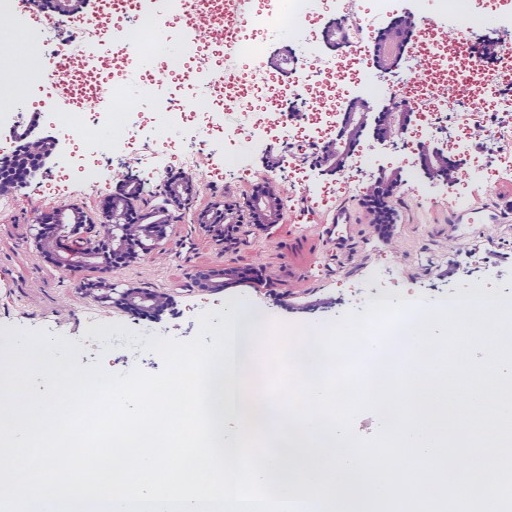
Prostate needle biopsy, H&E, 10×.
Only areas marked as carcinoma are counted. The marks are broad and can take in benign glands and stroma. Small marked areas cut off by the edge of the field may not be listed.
Prostatic adenocarcinoma, Gleason pattern 3 in about 70% of the tissue.